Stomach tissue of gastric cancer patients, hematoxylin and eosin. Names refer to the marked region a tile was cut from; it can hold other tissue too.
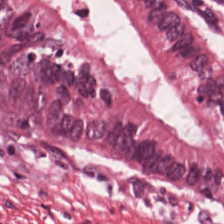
Region of tumor epithelium.
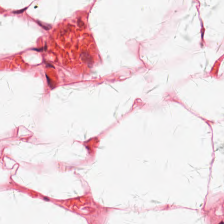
Region of adipose tissue.